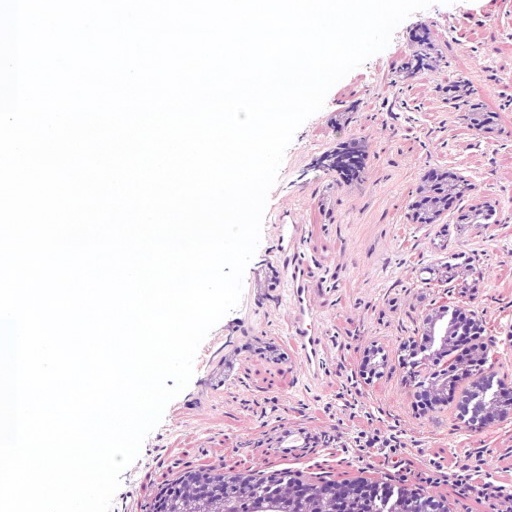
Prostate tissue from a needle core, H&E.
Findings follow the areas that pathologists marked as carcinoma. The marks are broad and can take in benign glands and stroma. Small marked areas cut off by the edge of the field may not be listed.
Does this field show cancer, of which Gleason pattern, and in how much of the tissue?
Yes: adenocarcinoma, Gleason pattern 3.
Pattern 3 in about 10% of the tissue.